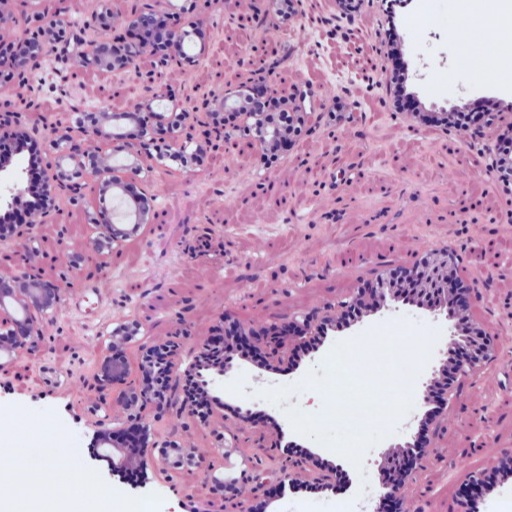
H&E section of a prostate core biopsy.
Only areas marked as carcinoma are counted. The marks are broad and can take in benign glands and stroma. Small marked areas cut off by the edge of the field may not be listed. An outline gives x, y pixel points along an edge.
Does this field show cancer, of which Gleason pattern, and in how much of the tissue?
Yes: prostatic adenocarcinoma, Gleason patterns 4 and 3.
Pattern 4 in about 10% and pattern 3 in under 5% of the tissue.
Cribriform pattern: absent.
Pattern 4:
0,93 44,74 139,73 157,62 176,32 152,14 133,27 123,0 80,0 63,10 55,0 0,0
303,98 291,86 267,94 245,81 230,81 218,87 213,110 195,134 188,139 148,135 144,141 145,150 154,164 169,174 195,175 185,172 205,168 215,160 206,145 209,137 221,127 230,127 260,155 284,161 294,155 308,132
Pattern 3:
114,108 95,116 92,130 96,139 85,152 69,146 56,149 50,164 58,179 93,191 104,223 117,237 126,240 121,242 131,242 151,226 154,217 150,201 132,181 144,173 146,167 136,152 137,140 149,127 147,120 135,111